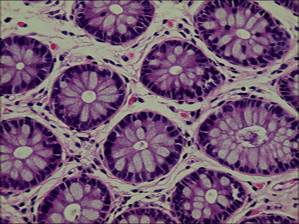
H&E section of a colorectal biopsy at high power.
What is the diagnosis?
Benign colorectal glands without dysplasia.